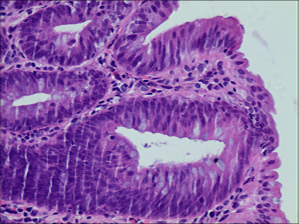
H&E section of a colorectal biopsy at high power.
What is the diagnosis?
Low-grade intraepithelial neoplasia.